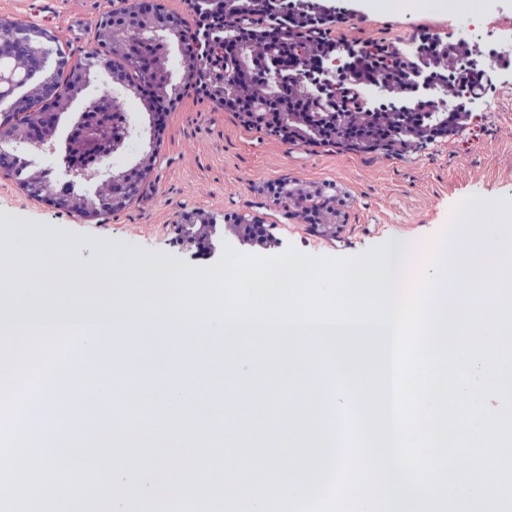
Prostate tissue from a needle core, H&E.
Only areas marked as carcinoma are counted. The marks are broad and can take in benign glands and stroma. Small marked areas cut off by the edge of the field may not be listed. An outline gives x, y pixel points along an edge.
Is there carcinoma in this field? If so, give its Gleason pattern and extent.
Yes: adenocarcinoma of the prostate, Gleason pattern 4.
Pattern 4 in about 60% of the tissue.
Cribriform glands are present.
Pattern 4:
0,17 0,176 72,221 112,217 140,191 189,95 282,148 417,157 487,111 457,77 419,67 384,28 313,0 149,0 73,19 72,46